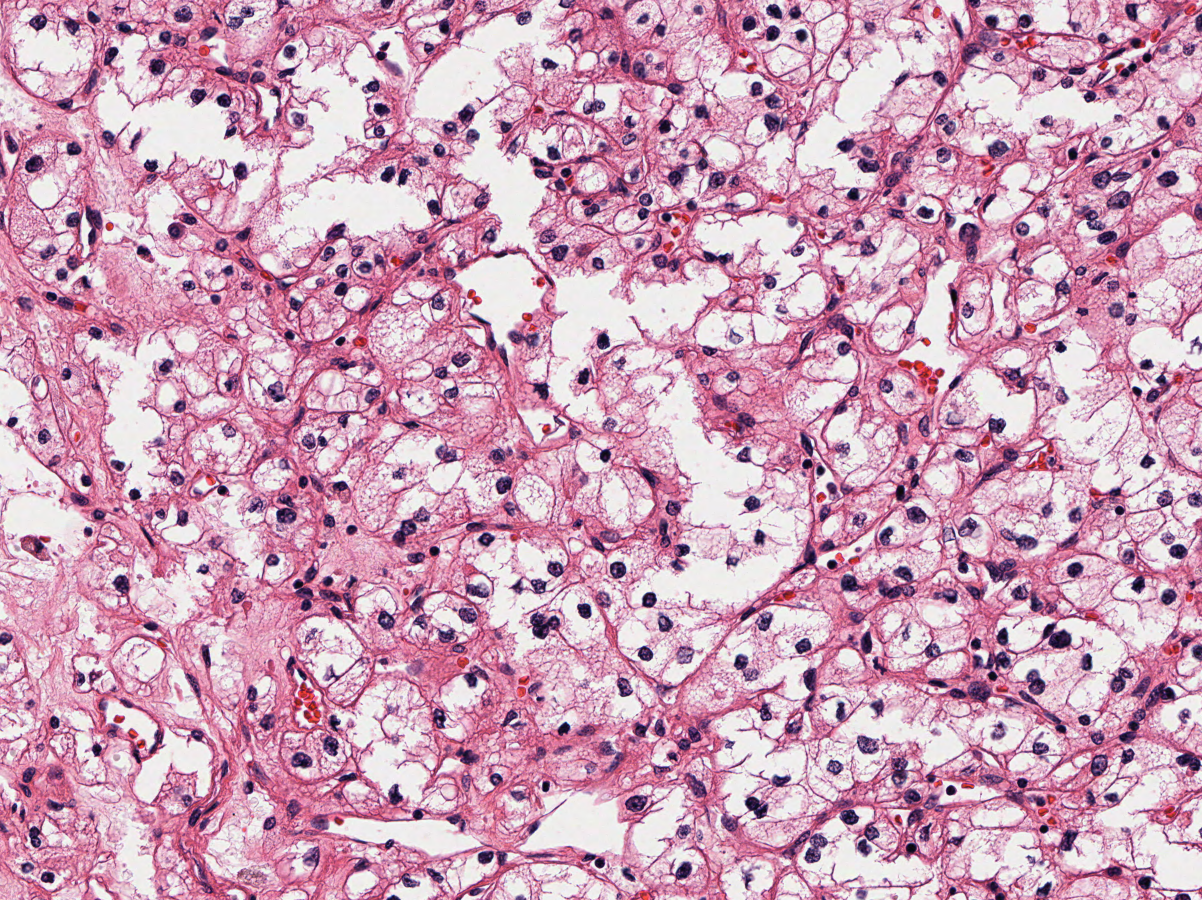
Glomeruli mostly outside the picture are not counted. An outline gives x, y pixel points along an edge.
Renal histology.
This field holds no glomerulus.